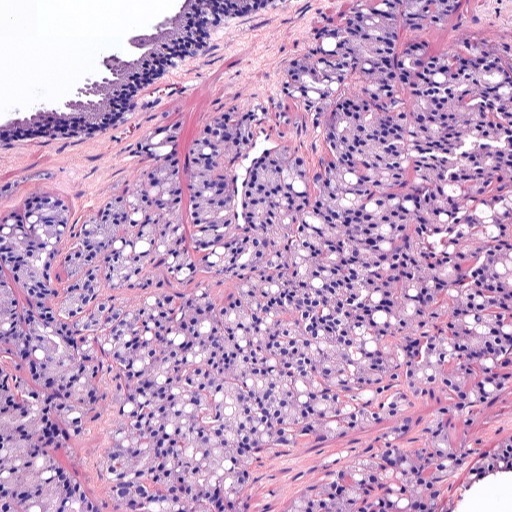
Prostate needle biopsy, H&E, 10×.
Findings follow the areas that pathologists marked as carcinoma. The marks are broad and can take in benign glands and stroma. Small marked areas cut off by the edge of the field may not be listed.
Adenocarcinoma, Gleason pattern 4 in about 85% of the tissue.
Cribriform pattern: absent.